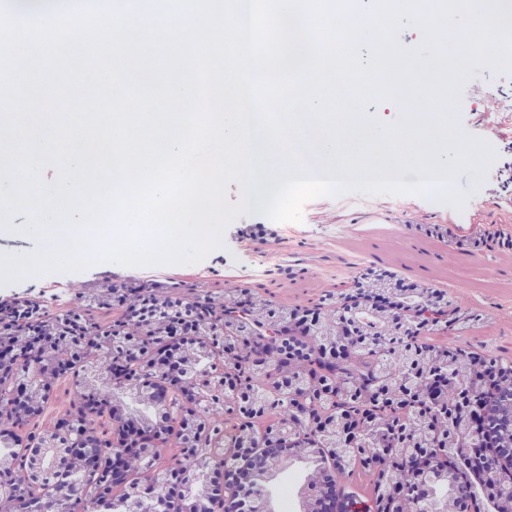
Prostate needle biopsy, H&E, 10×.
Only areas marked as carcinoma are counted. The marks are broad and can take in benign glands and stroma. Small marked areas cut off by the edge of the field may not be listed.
Diagnosis: adenocarcinoma
Gleason pattern 4: about 85% of the tissue